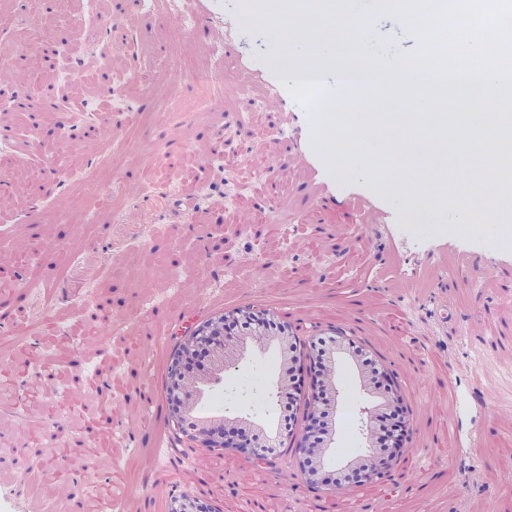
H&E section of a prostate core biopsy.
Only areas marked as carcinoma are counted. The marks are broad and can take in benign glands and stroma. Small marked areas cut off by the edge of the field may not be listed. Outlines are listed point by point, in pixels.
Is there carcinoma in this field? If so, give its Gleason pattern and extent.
Benign prostatic tissue; no carcinoma.